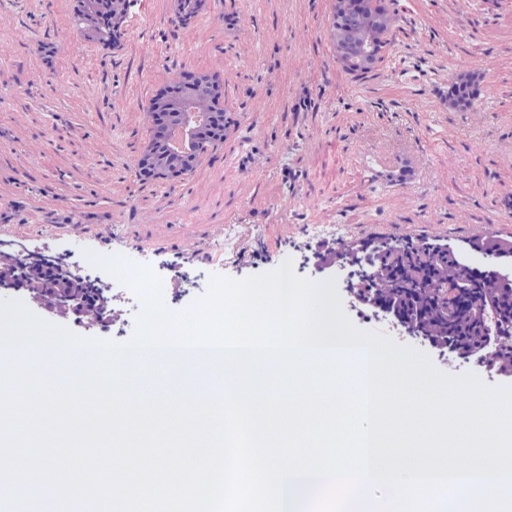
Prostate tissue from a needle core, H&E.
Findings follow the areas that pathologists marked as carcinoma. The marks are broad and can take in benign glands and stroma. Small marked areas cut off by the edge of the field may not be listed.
Adenocarcinoma, Gleason pattern 4 in about 25% of the tissue.
There is a cribriform component.